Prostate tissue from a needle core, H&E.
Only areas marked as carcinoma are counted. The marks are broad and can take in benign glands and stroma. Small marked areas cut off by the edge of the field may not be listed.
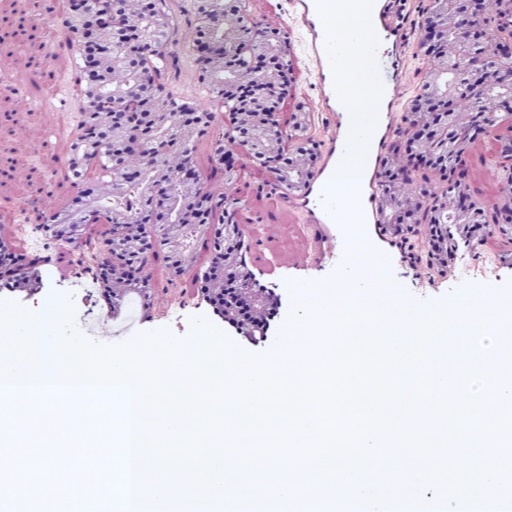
Diagnosis: adenocarcinoma
Gleason pattern 4: about 65% of the tissue
No cribriform glands.